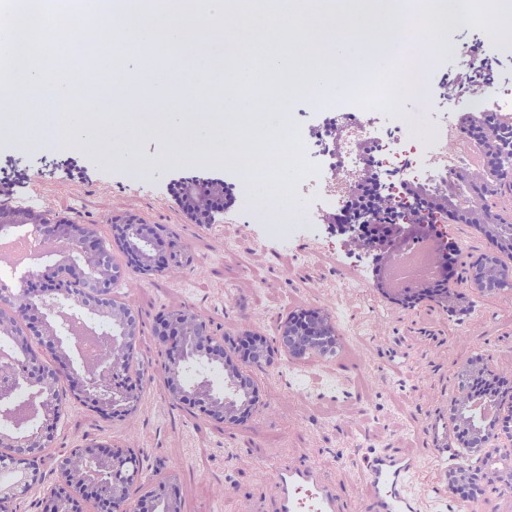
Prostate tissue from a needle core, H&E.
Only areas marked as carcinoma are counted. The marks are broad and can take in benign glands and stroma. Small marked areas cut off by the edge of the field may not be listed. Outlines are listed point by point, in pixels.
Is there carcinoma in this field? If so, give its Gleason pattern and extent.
Yes: adenocarcinoma, Gleason pattern 3.
Pattern 3 in about 80% of the tissue.
Pattern 3:
511,144 314,276 224,268 101,199 0,207 0,511 511,511